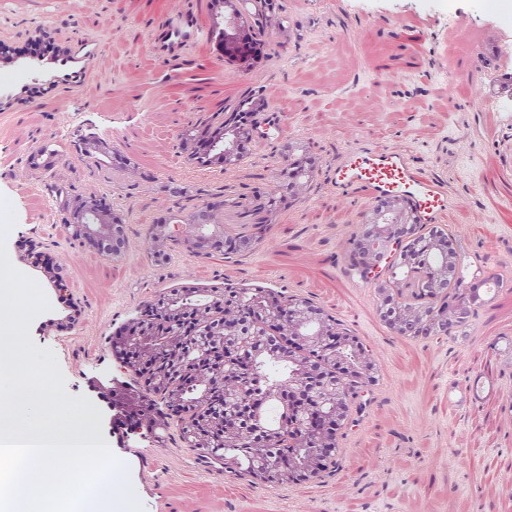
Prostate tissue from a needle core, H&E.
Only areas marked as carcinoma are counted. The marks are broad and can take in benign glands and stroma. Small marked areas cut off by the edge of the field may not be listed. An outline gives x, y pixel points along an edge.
Prostatic adenocarcinoma, Gleason pattern 4 in about 40% and pattern 3 in under 5% of the tissue.
Cribriform glands are present.
Pattern 4:
25,153 21,170 39,183 54,232 64,247 122,263 126,257 124,217 106,197 77,185 83,178 84,164 106,168 174,205 204,203 149,217 141,228 139,244 153,271 168,265 169,242 197,267 241,261 253,253 272,218 294,205 324,203 338,209 370,209 371,214 356,226 350,246 338,257 342,280 352,288 365,289 377,329 390,340 437,342 468,334 477,346 485,347 475,375 448,379 437,398 439,412 487,414 498,400 511,406 511,331 492,334 489,320 511,298 510,255 500,248 464,247 417,205 394,199 357,203 341,195 332,176 313,160 309,145 284,143 282,122 269,107 274,101 274,83 267,76 238,91 217,111 199,116 177,135 174,148 185,160 181,180 168,170 146,164 100,128 79,130 68,140 73,178 67,184 59,184 48,175 66,153 64,141 33,145; excluding 279,148 276,151 276,166 283,179 271,195 255,193 245,186 203,186 191,181 191,173 196,168 209,171 214,176 232,174 247,159
111,329 108,348 129,381 88,385 110,408 107,424 118,446 130,450 128,436 139,429 153,443 178,432 198,455 267,488 308,482 341,464 337,443 352,405 382,381 376,353 355,329 311,298 267,285 172,283
Pattern 3:
209,0 209,49 229,70 254,71 291,45 291,15 283,0